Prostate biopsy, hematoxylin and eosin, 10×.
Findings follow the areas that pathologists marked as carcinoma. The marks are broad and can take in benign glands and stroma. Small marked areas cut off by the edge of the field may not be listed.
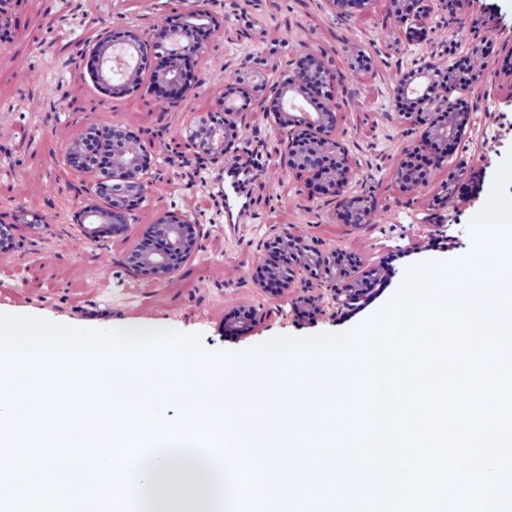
Adenocarcinoma of the prostate, Gleason pattern 3 in about 20% and pattern 4 in about 10% of the tissue.